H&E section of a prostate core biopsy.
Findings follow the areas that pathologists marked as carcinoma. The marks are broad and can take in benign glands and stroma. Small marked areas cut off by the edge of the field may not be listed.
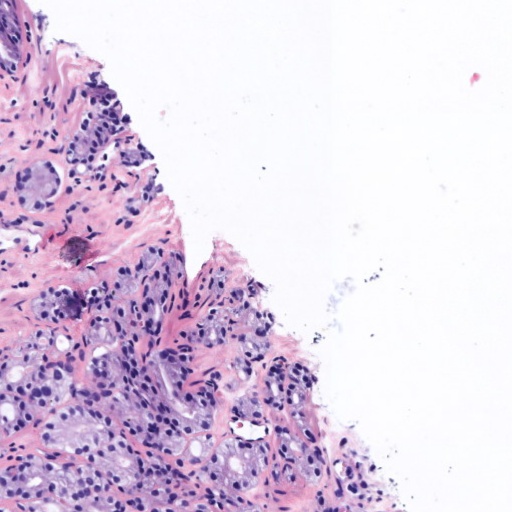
Adenocarcinoma of the prostate, Gleason pattern 4 in about 55% of the tissue.